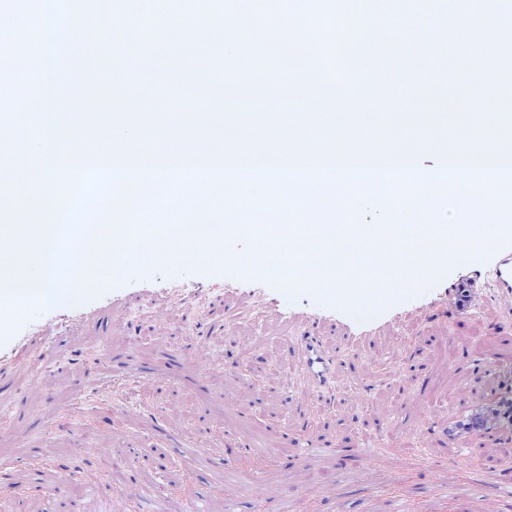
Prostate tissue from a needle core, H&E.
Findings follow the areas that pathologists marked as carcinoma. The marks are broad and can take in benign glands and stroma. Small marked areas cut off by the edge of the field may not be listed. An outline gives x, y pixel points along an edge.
Diagnosis: prostatic adenocarcinoma
Gleason pattern 3: under 5% of the tissue
Pattern 3:
503,280 499,299 493,312 493,388 503,408 503,418 511,437 511,276